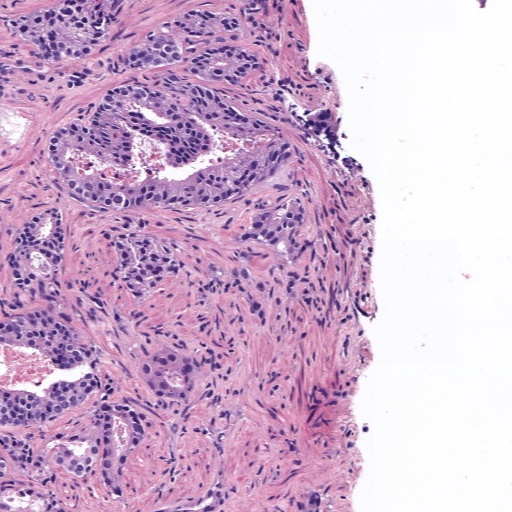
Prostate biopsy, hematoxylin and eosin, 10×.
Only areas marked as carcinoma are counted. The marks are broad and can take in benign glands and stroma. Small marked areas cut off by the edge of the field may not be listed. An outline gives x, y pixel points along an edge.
Adenocarcinoma, Gleason pattern 4 in about 15% of the tissue.
Pattern 4:
0,162 70,97 109,78 160,67 205,81 248,78 261,59 238,36 246,15 267,0 17,0 13,31 0,44